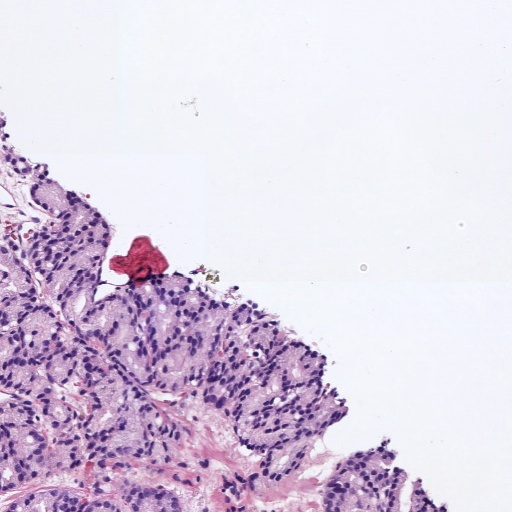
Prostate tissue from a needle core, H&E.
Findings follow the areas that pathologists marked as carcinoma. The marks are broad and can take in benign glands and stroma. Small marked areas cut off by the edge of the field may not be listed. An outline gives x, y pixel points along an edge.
Adenocarcinoma of the prostate, Gleason pattern 4 in nearly all of the tissue.
Cribriform pattern: absent.
Pattern 4:
0,108 0,511 451,511 389,435 326,446 351,407 314,338 145,231 115,251